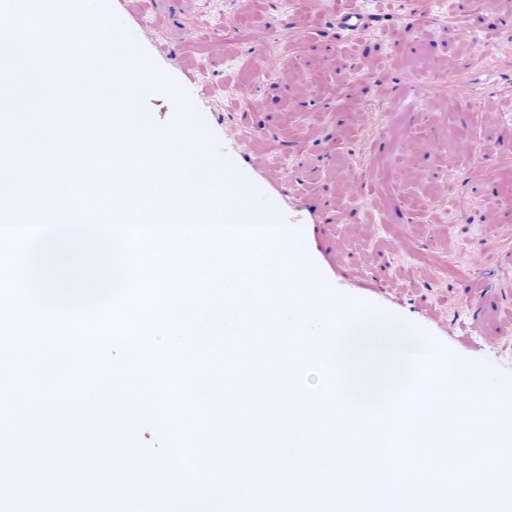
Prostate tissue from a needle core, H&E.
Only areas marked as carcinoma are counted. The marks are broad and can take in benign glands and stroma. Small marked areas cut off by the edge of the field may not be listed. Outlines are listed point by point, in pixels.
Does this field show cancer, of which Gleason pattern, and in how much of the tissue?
No carcinoma. Benign prostate.